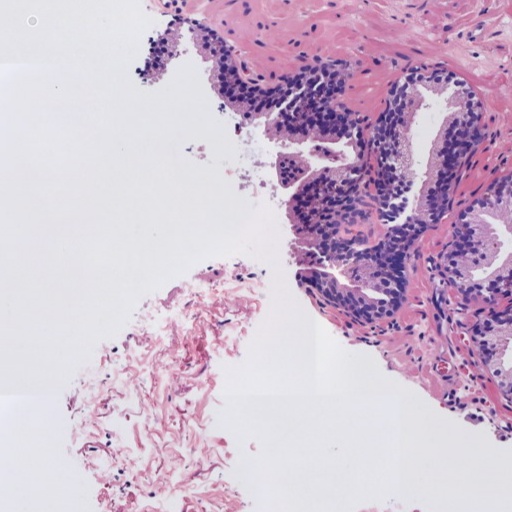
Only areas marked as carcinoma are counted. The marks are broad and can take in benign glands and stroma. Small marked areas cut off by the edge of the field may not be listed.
Prostate tissue from a needle core, H&E.
No carcinoma. Benign prostate.